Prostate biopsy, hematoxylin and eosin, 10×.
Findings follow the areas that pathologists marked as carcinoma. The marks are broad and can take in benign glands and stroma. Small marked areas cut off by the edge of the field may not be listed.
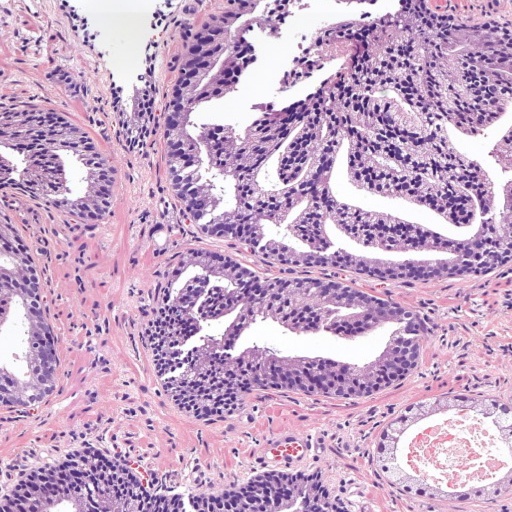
Prostatic adenocarcinoma, Gleason pattern 3 in about 5% of the tissue.